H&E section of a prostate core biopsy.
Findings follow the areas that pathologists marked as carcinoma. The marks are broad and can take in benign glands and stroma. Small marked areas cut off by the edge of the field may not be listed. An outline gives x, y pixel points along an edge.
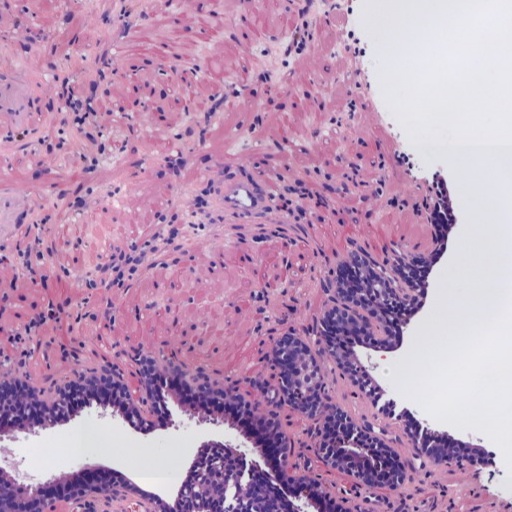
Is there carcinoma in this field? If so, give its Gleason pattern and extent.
No carcinoma. Benign prostate.